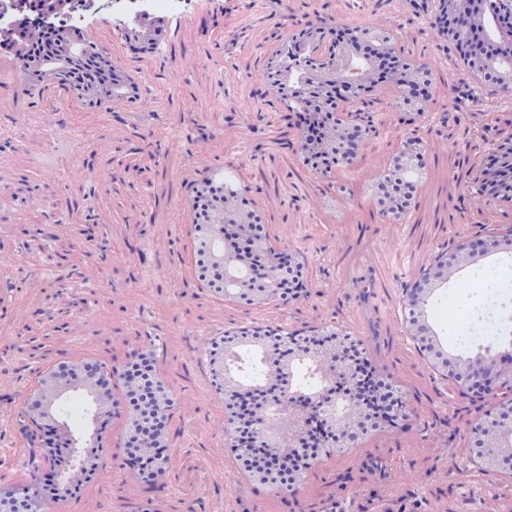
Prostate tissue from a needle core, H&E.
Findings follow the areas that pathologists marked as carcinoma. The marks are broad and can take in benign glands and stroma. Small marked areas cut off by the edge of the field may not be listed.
Adenocarcinoma, Gleason pattern 4 in about 65% of the tissue.
There is a cribriform component.